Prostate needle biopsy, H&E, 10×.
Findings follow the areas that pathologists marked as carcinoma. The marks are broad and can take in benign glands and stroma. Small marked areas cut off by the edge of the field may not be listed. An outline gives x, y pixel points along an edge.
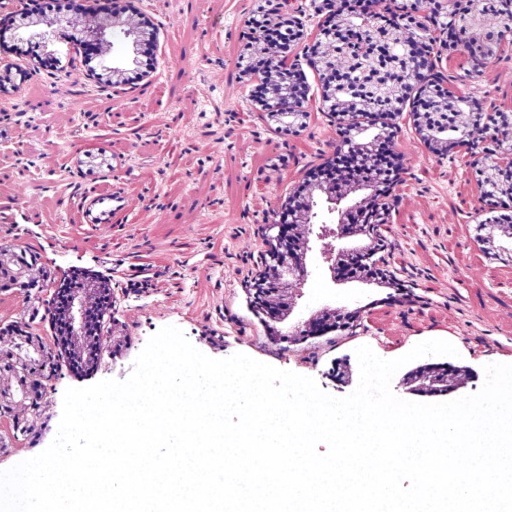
Prostatic adenocarcinoma, Gleason pattern 4 in about 30% of the tissue.
Pattern 4:
(20, 241) (0, 242) (0, 466) (47, 439) (62, 383) (60, 351) (31, 312) (49, 291) (53, 261)
(253, 0) (236, 59) (262, 127) (291, 141) (326, 120) (364, 162) (403, 137) (433, 159) (480, 148) (486, 213) (467, 241) (511, 272) (511, 0)